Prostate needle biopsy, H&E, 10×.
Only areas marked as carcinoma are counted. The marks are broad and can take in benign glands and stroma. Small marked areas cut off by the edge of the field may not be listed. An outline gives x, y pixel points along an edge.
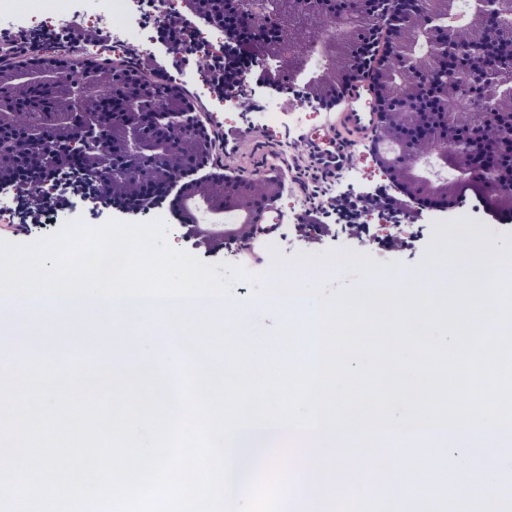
Prostatic adenocarcinoma, Gleason pattern 4 in about 70% of the tissue.
Cribriform glands are present.
Pattern 4:
0,36 0,204 42,189 138,215 182,193 256,112 339,98 339,116 424,211 511,221 511,0 128,0 219,105 218,131 116,38 47,17